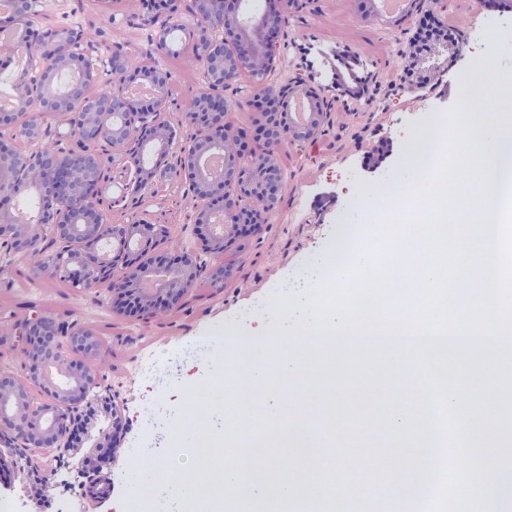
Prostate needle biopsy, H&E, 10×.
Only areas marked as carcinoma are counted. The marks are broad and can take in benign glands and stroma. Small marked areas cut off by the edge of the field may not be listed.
Diagnosis: adenocarcinoma of the prostate
Gleason pattern 3: nearly all of the tissue